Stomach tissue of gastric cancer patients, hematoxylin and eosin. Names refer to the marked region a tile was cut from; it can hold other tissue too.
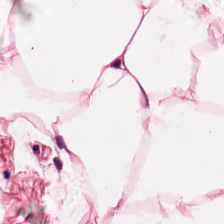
Adipose tissue.
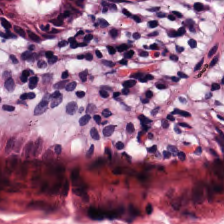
Normal mucosa.
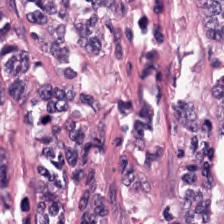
Tumor epithelium.
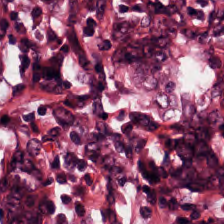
Tumor epithelium.
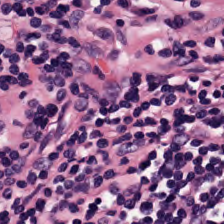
Lymphocyte aggregate.
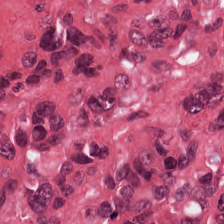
Tumor epithelium.
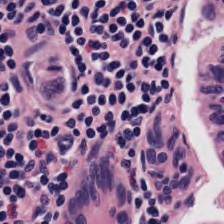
Lymphocyte aggregate.
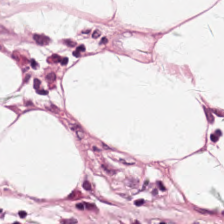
Adipose tissue.